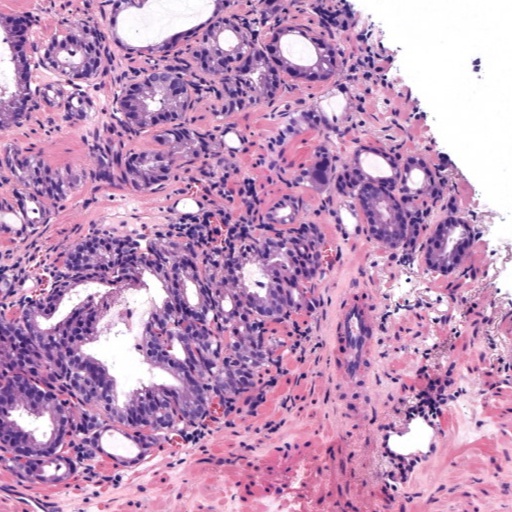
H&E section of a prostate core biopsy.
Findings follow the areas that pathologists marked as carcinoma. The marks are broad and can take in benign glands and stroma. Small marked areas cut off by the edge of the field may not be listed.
Adenocarcinoma of the prostate, Gleason pattern 3 in about 10% and pattern 4 in under 5% of the tissue.